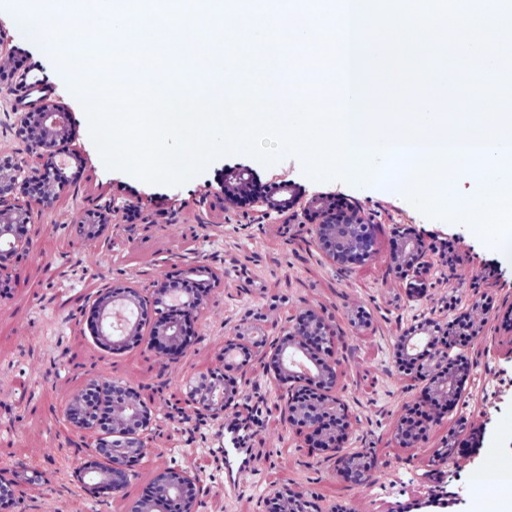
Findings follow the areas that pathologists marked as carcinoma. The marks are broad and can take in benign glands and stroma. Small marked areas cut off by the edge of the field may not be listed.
H&E section of a prostate core biopsy.
Adenocarcinoma of the prostate, Gleason pattern 3 in about 25% and pattern 4 in about 10% of the tissue.